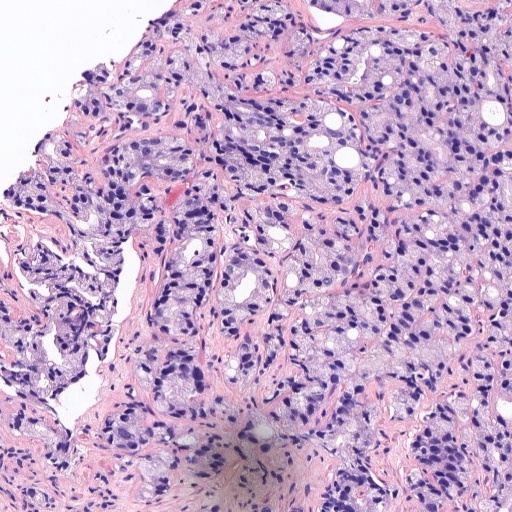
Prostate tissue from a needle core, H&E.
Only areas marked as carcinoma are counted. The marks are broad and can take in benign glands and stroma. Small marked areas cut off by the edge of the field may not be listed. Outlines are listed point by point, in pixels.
Diagnosis: prostatic adenocarcinoma
Gleason pattern 4: about 55% of the tissue
Cribriform pattern: absent.
Pattern 4:
(229, 0) (200, 53) (204, 154) (289, 310) (275, 449) (333, 462) (306, 511) (464, 493) (511, 511) (511, 21) (452, 0)